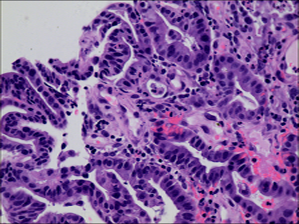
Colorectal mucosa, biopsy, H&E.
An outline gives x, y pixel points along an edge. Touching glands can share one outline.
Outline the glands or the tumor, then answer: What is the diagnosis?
Tumor epithelium:
(182, 0) (134, 0) (141, 23) (127, 4) (113, 3) (84, 27) (76, 60) (50, 59) (50, 71) (21, 57) (14, 72) (0, 74) (0, 205) (10, 223) (192, 223) (191, 199) (155, 166) (92, 159) (63, 167) (55, 189) (37, 189) (28, 175) (47, 159) (52, 138) (16, 124) (55, 124) (76, 104) (77, 81) (123, 71) (132, 86) (150, 68) (152, 46) (164, 58) (206, 59) (203, 21)
(155, 145) (165, 158) (182, 164) (202, 182) (222, 180) (231, 198) (257, 223) (298, 223) (298, 135) (289, 135) (281, 147) (282, 159) (291, 167) (292, 175) (287, 181) (277, 182) (253, 174) (243, 159) (230, 150) (213, 151) (190, 129) (180, 134) (173, 132) (171, 138)
(214, 55) (213, 67) (219, 104) (228, 108) (231, 117) (253, 119) (261, 114) (265, 98) (260, 84) (255, 81) (251, 72) (231, 57)
Adenocarcinoma.